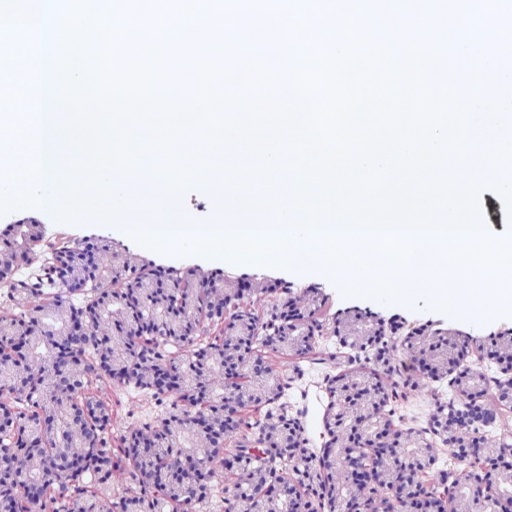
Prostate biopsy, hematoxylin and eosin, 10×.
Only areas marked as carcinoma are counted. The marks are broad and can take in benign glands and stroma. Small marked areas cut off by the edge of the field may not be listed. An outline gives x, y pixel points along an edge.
Adenocarcinoma, Gleason pattern 4 in nearly all of the tissue.
Pattern 4:
0,224 0,511 435,507 422,437 456,355 440,323
511,344 503,362 485,377 479,411 491,429 486,511 511,511